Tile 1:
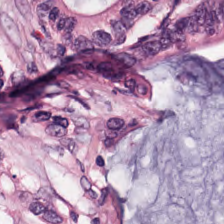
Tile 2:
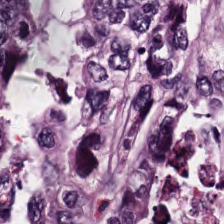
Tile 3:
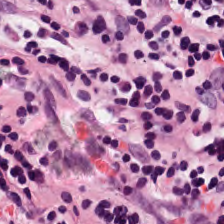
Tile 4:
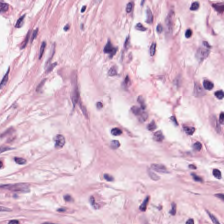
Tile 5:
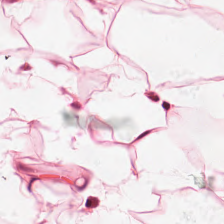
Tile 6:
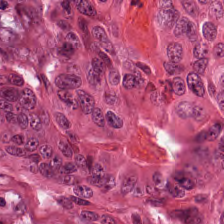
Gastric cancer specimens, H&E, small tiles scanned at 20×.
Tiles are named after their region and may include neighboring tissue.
Tile 1: tumor epithelium.
Tile 2: tumor epithelium.
Tile 3: lymphocyte aggregate.
Tile 4: stroma.
Tile 5: adipose tissue.
Tile 6: tumor epithelium.